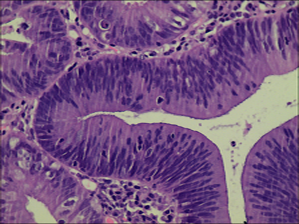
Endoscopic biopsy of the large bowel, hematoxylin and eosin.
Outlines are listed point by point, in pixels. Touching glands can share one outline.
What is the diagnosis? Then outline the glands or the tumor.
High-grade dysplasia (intraepithelial neoplasia).
Epithelium:
(46, 0) (0, 0) (0, 24) (21, 17) (28, 26) (25, 40) (6, 41) (0, 54) (0, 109) (53, 83) (68, 63) (64, 19)
(0, 135) (0, 223) (104, 223) (103, 208) (73, 175) (27, 143)
(298, 7) (237, 19) (177, 60) (93, 56) (41, 97) (33, 118) (36, 141) (83, 174) (174, 197) (177, 223) (230, 223) (222, 159) (204, 135) (167, 123) (127, 124) (111, 114) (83, 118) (92, 111) (154, 109) (194, 118) (224, 114) (266, 76) (298, 67)
(74, 0) (79, 19) (99, 42) (123, 47) (173, 43) (192, 22) (216, 7) (216, 0) (146, 0) (142, 5)
(298, 115) (263, 135) (248, 153) (242, 172) (244, 223) (298, 223)